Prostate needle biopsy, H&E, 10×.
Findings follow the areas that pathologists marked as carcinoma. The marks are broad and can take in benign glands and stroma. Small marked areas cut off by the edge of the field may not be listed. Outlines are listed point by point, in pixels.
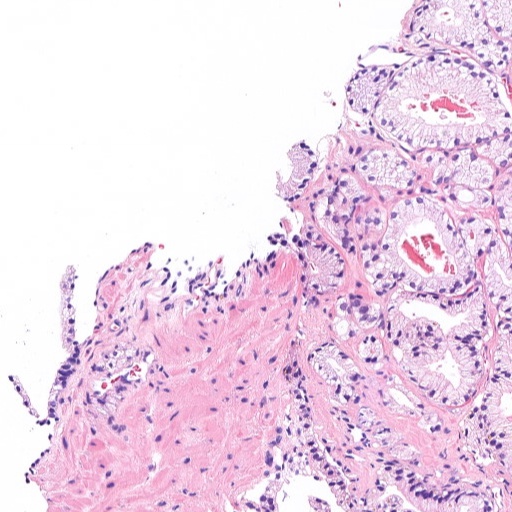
Adenocarcinoma, Gleason pattern 3 in about 45% of the tissue.
Pattern 3:
421,0 362,70 293,222 290,269 323,322 308,371 336,405 383,380 423,393 511,494 511,290 496,289 511,274 511,27 501,0 465,0 478,36 429,28 450,12